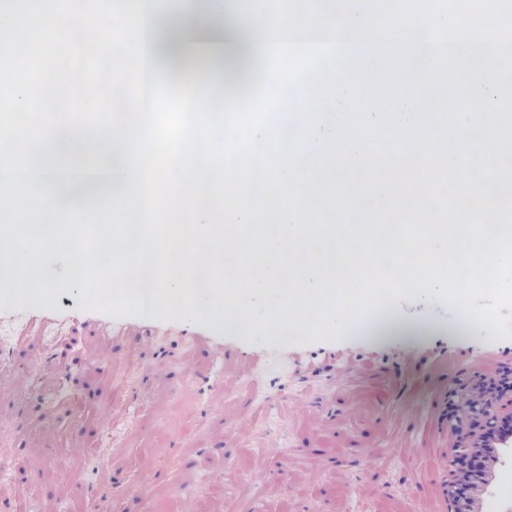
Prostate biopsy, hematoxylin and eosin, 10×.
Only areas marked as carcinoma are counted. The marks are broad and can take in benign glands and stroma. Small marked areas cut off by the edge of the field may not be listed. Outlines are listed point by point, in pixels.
No carcinoma. Benign prostate.